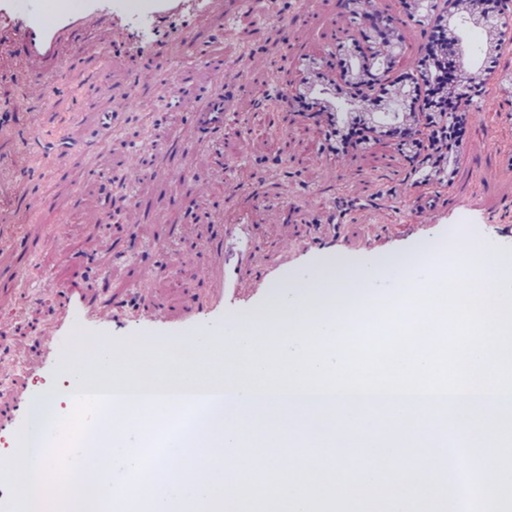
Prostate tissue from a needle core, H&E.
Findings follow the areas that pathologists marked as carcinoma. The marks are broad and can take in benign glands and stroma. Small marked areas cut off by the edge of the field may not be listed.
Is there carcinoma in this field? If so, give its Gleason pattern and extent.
Yes: prostatic adenocarcinoma, Gleason pattern 4.
Pattern 4 in about 20% of the tissue.